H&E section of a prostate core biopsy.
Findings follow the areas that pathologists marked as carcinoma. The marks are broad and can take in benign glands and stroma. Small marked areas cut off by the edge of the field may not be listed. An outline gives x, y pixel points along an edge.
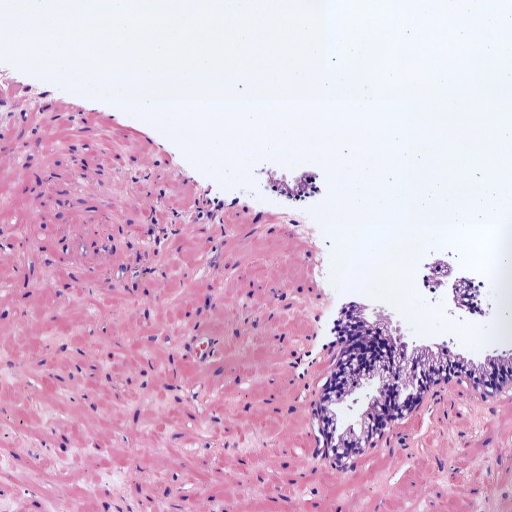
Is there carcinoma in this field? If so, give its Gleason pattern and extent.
No carcinoma. Benign prostate.